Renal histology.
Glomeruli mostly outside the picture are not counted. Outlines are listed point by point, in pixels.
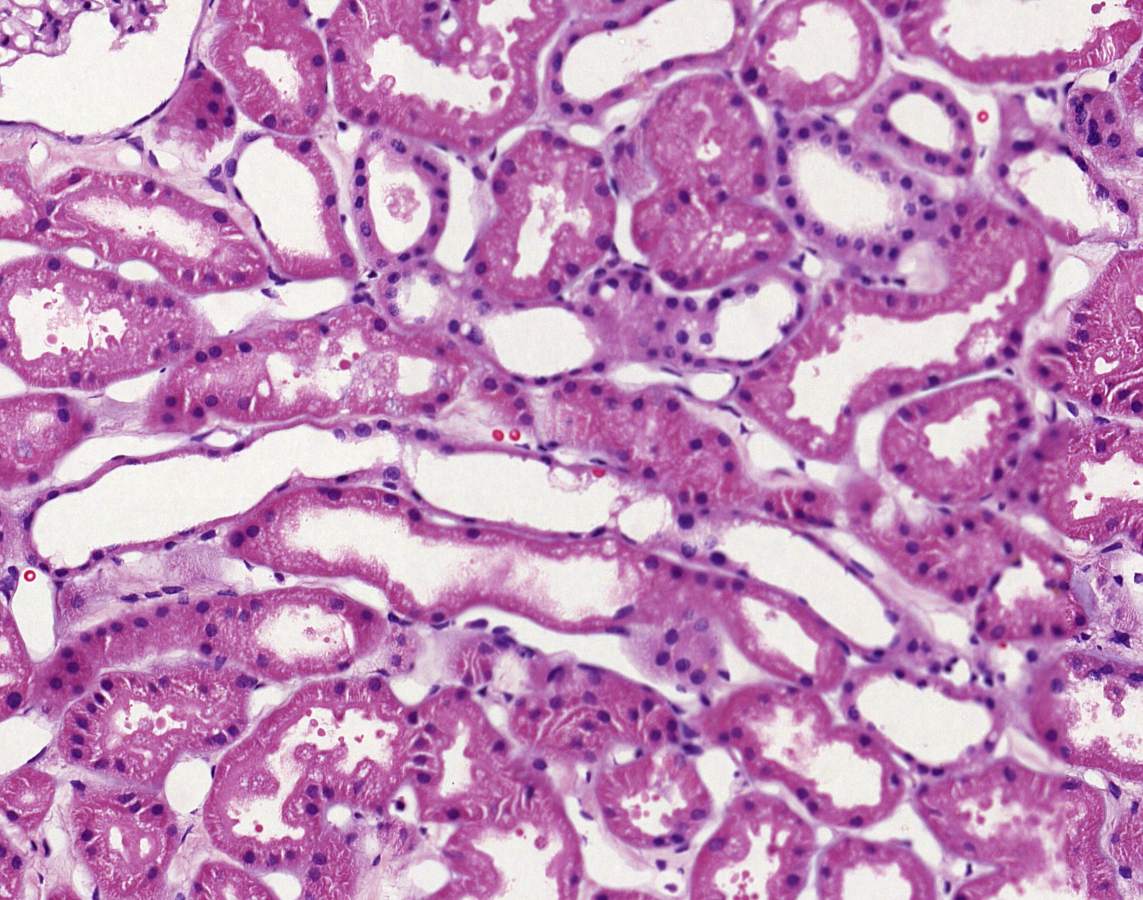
No whole glomerulus in this field.